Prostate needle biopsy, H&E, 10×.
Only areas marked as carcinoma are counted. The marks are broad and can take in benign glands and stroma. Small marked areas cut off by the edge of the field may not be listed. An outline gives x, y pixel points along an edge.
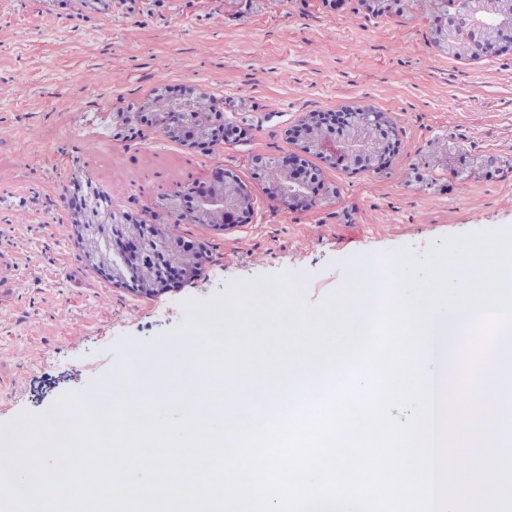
Adenocarcinoma, Gleason pattern 4 in about 55% of the tissue.
Pattern 4:
(0, 0) (0, 19) (59, 11) (161, 32) (159, 53) (79, 117) (51, 176) (47, 269) (91, 306) (149, 301) (147, 313) (208, 283) (233, 239) (346, 239) (511, 184) (507, 153) (480, 137) (318, 101) (208, 106) (161, 82) (161, 63) (205, 26) (307, 26) (511, 78) (511, 0)